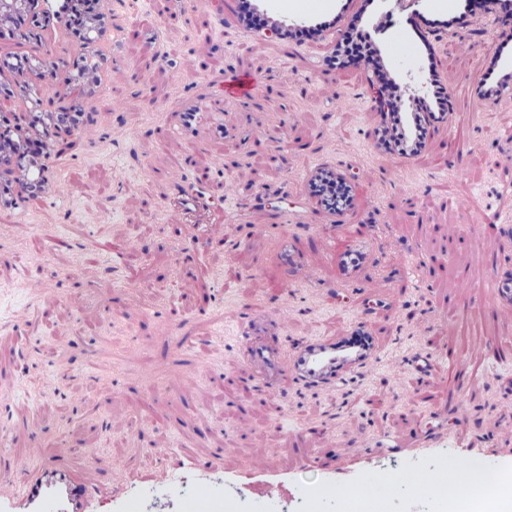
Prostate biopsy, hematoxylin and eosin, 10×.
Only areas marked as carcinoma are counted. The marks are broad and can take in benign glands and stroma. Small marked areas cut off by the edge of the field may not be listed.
Adenocarcinoma, Gleason pattern 4 in about 10% of the tissue.
No cribriform glands.